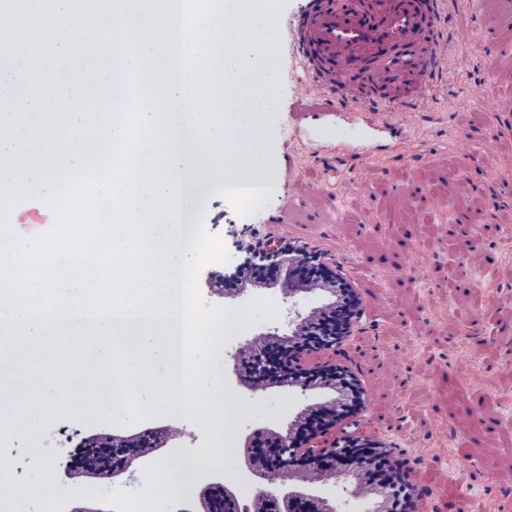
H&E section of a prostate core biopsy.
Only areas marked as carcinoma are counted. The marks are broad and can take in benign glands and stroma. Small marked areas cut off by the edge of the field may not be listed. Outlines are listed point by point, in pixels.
No carcinoma. Benign prostate.